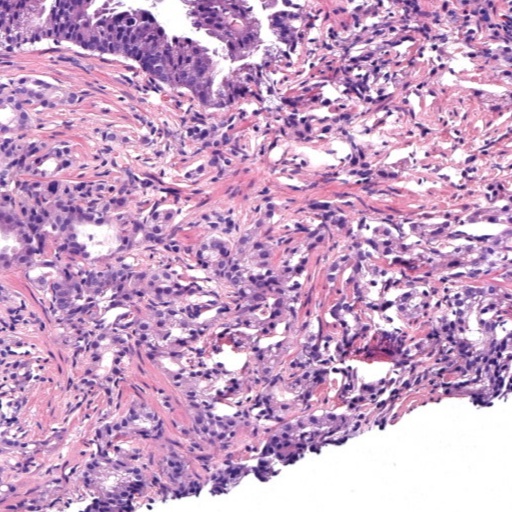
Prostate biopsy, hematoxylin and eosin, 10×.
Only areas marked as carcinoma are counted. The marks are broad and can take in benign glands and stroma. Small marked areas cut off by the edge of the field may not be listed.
Prostatic adenocarcinoma, Gleason pattern 4 in about 20% of the tissue.